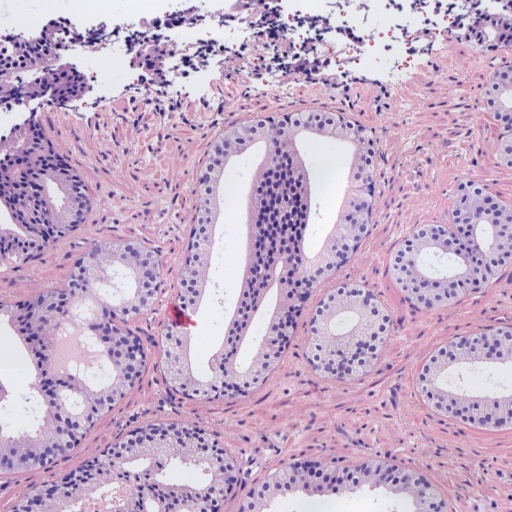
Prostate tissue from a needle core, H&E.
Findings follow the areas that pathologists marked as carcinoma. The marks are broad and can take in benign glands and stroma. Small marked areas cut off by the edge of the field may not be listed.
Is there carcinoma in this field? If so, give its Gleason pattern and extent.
Yes: prostatic adenocarcinoma, Gleason pattern 4.
Pattern 4 in about 65% of the tissue.
There is a cribriform component.